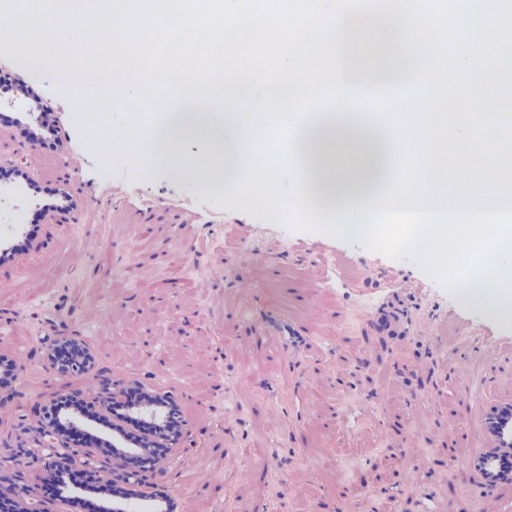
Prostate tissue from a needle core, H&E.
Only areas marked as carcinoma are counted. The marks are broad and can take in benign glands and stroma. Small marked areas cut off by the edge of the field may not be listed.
No carcinoma. Benign prostate.